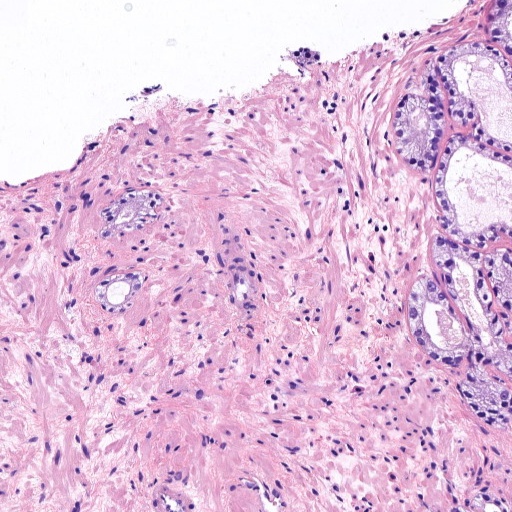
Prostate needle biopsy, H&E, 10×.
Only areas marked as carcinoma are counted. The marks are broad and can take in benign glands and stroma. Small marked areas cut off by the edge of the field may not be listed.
Diagnosis: prostatic adenocarcinoma
Gleason pattern 3: about 15% of the tissue